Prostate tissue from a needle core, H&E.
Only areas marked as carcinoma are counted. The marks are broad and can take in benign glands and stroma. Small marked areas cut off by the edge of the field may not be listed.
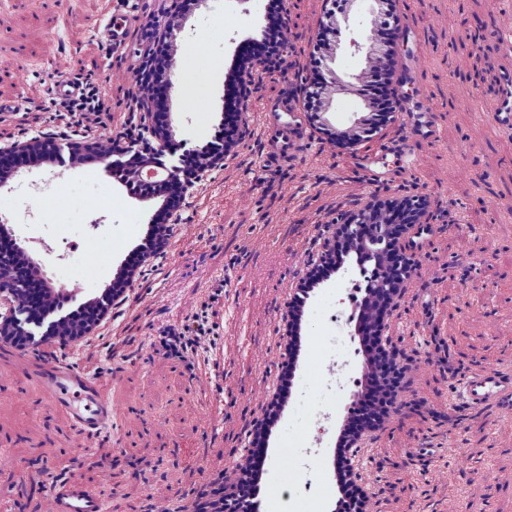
No carcinoma. Benign prostate.